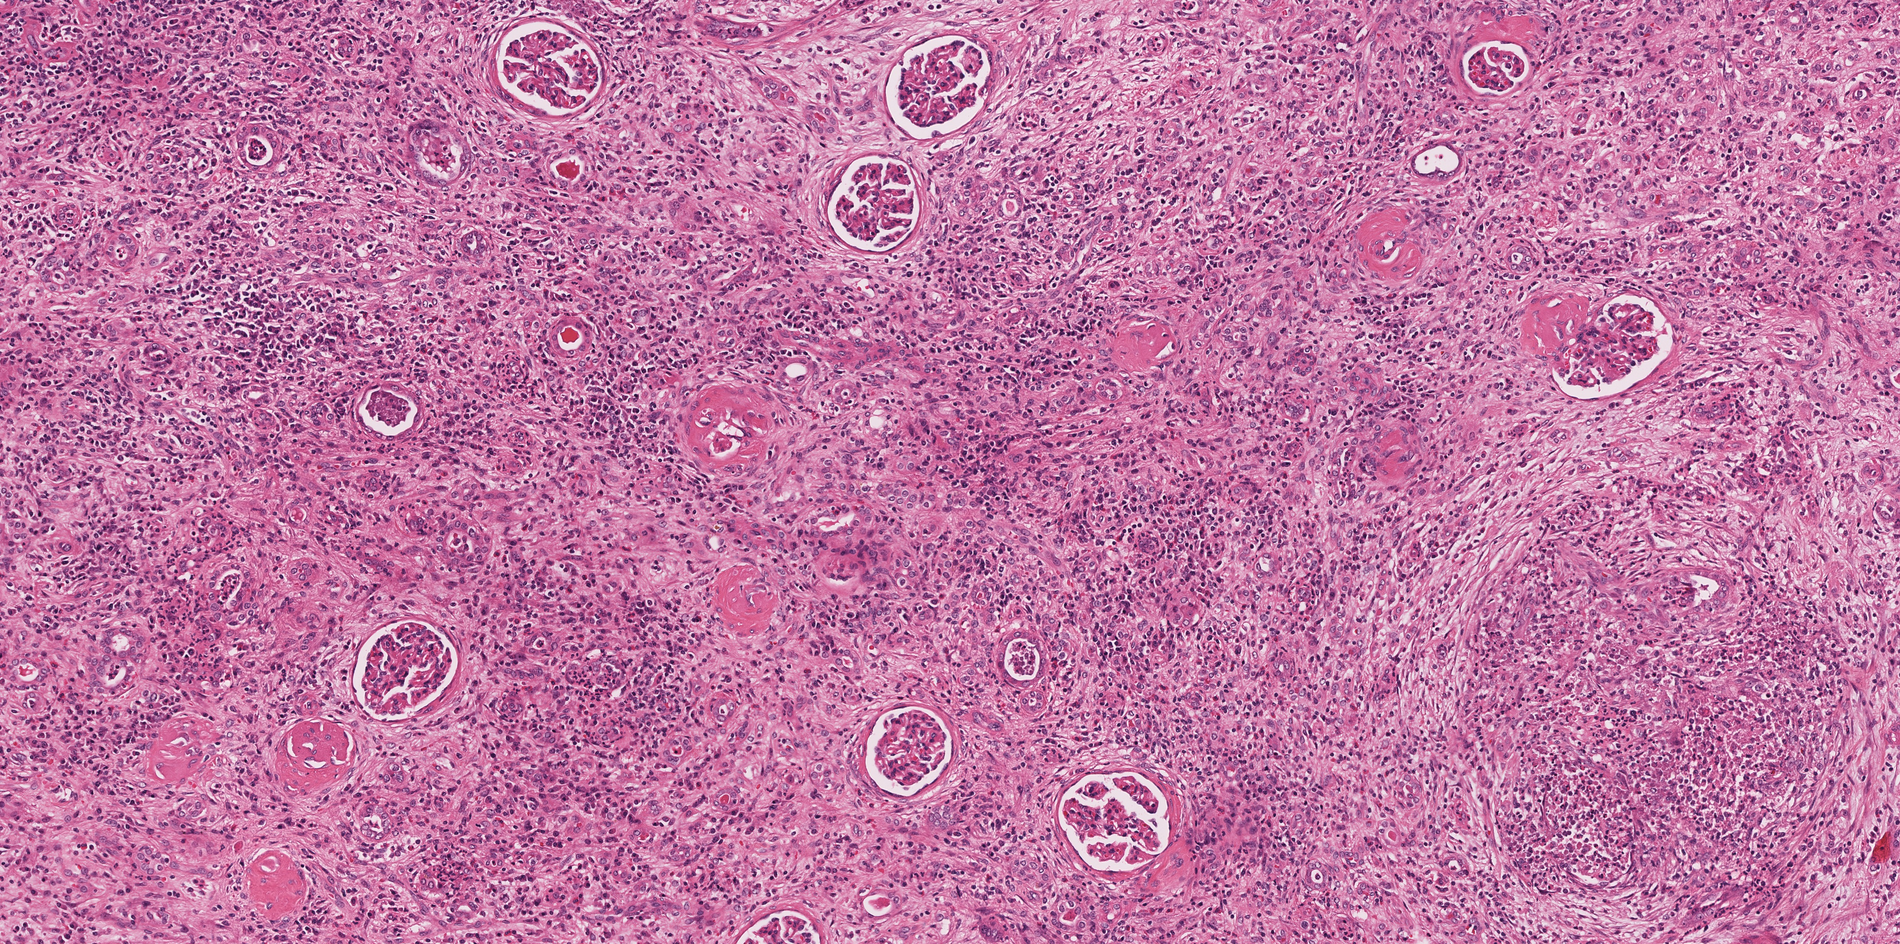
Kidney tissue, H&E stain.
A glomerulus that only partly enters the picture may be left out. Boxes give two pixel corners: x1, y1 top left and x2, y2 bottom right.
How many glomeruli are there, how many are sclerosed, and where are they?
17 glomeruli: 10 normal and 7 sclerosed, so 41% are sclerosed.
Sclerosed:
- x1=146 y1=719 x2=215 y2=787
- x1=241 y1=844 x2=310 y2=929
- x1=276 y1=717 x2=360 y2=801
- x1=686 y1=388 x2=779 y2=480
- x1=709 y1=567 x2=782 y2=641
- x1=1107 y1=312 x2=1184 y2=381
- x1=1352 y1=206 x2=1425 y2=283
Normal:
- x1=348 y1=613 x2=466 y2=729
- x1=355 y1=381 x2=427 y2=451
- x1=408 y1=122 x2=470 y2=190
- x1=489 y1=16 x2=613 y2=121
- x1=826 y1=153 x2=929 y2=264
- x1=857 y1=699 x2=958 y2=803
- x1=878 y1=30 x2=1006 y2=148
- x1=1053 y1=760 x2=1190 y2=883
- x1=1452 y1=32 x2=1542 y2=106
- x1=1527 y1=288 x2=1683 y2=409